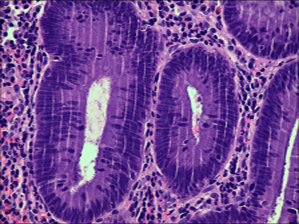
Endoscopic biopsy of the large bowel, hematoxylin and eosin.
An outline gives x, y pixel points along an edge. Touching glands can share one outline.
Impression: low-grade dysplasia (intraepithelial neoplasia).
Epithelium:
47,0 36,184 53,214 91,223 120,202 143,160 158,34 129,0
201,47 172,55 163,69 155,112 160,177 181,197 197,193 219,170 236,126 235,70 221,55
298,60 282,67 263,95 251,152 252,194 179,223 298,223
220,0 228,31 254,55 276,59 298,51 298,0